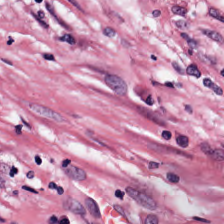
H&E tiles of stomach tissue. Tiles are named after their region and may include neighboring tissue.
Region of stroma.